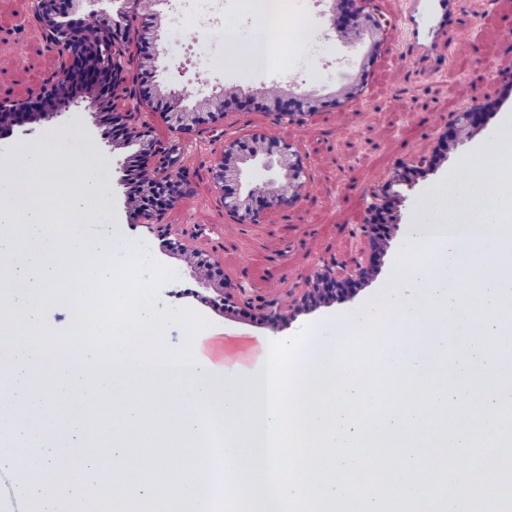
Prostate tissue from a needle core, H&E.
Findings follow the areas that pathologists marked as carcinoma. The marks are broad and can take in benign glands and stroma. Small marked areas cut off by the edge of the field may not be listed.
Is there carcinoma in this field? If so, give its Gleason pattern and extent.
Benign prostatic tissue; no carcinoma.